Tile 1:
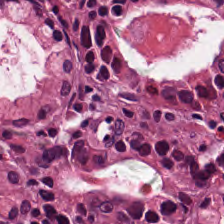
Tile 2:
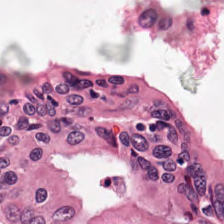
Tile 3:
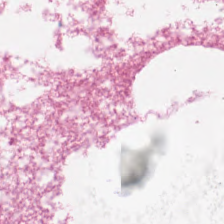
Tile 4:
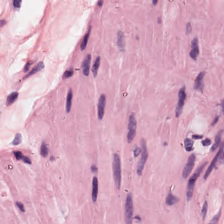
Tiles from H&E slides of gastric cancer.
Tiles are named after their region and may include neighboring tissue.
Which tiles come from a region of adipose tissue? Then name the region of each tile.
None of them.
Tile 1: tumor epithelium.
Tile 2: tumor epithelium.
Tile 3: debris.
Tile 4: muscle.